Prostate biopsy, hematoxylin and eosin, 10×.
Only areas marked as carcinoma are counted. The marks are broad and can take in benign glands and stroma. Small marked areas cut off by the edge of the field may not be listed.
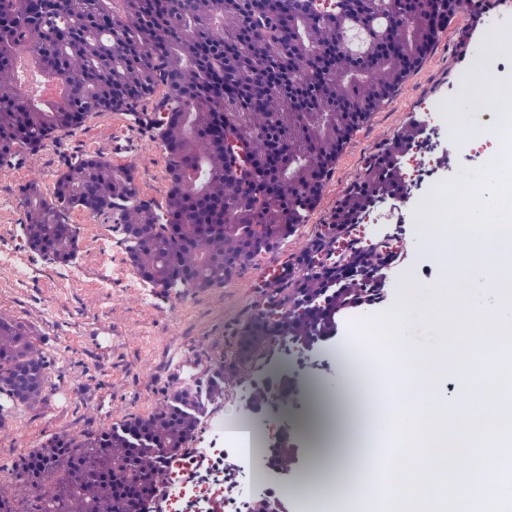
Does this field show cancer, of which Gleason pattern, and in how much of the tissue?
Yes: prostatic adenocarcinoma, Gleason pattern 4.
Pattern 4 in about 55% of the tissue.
Cribriform glands are present.